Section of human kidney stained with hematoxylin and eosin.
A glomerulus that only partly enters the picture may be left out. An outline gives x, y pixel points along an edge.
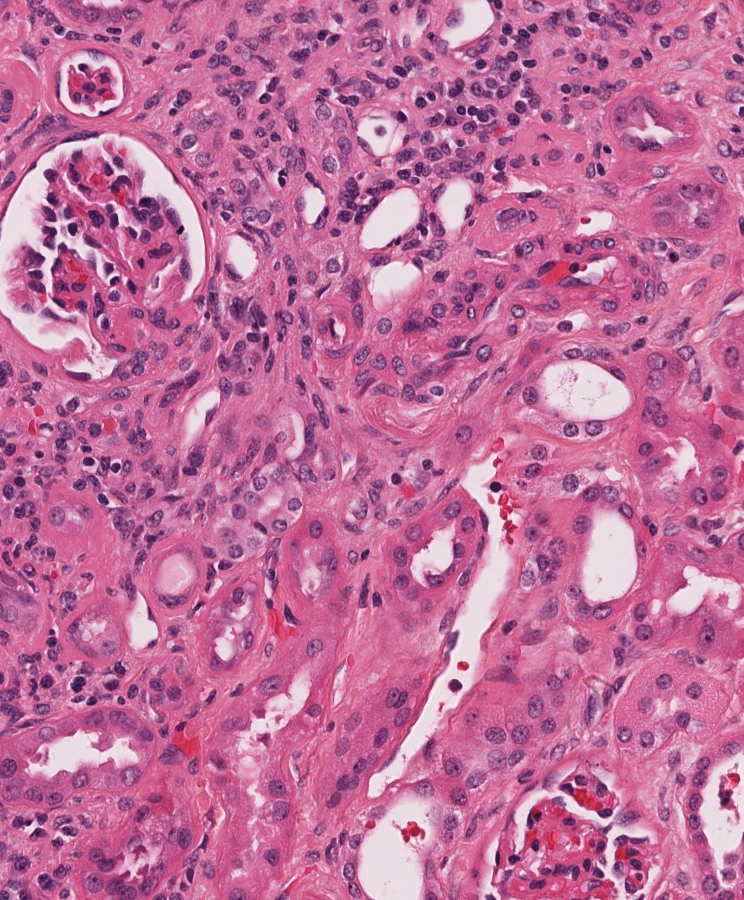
Normal glomerulus: 80,129 0,171 0,366 58,401 153,392 213,320 220,226 173,145 (cut by the edge)
Normal glomerulus: 672,863 655,816 602,746 590,744 541,764 505,794 445,899 666,899 (cut by the edge)
2 glomeruli, none sclerosed.